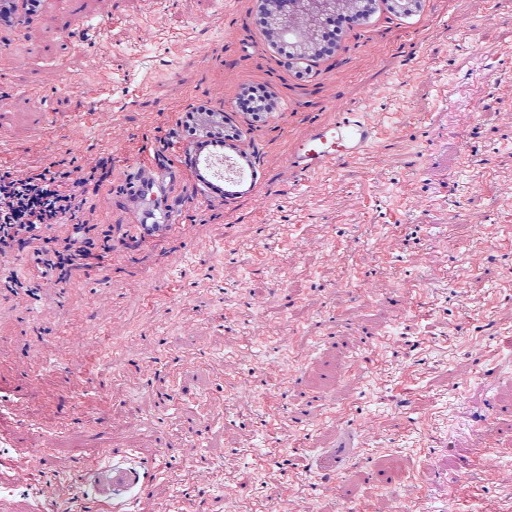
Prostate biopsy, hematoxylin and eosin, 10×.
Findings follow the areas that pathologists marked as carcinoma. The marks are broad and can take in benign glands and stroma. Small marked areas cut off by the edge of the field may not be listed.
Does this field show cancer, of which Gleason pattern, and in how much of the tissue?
Yes: adenocarcinoma of the prostate, Gleason pattern 3.
Pattern 3 in about 5% of the tissue.